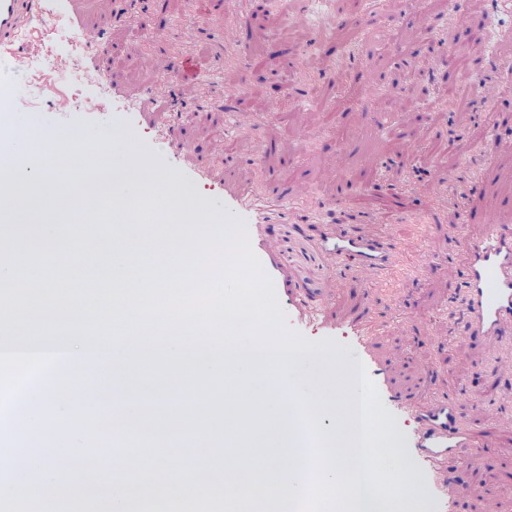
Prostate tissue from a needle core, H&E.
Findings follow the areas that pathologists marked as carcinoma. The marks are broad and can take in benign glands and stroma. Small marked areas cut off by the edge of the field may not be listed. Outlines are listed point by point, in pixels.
No carcinoma. Benign prostate.